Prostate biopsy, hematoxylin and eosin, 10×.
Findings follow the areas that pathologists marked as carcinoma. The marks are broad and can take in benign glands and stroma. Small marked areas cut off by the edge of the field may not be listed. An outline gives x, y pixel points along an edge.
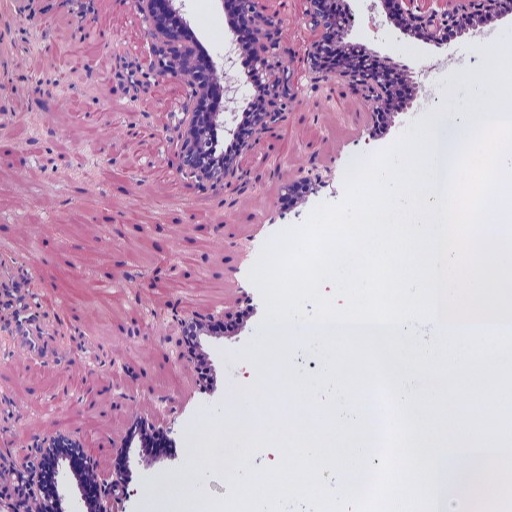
Benign prostatic tissue; no carcinoma.